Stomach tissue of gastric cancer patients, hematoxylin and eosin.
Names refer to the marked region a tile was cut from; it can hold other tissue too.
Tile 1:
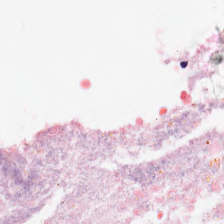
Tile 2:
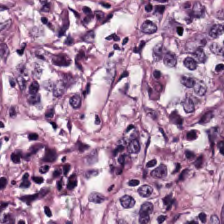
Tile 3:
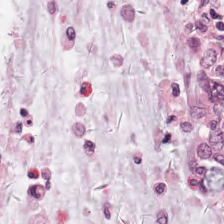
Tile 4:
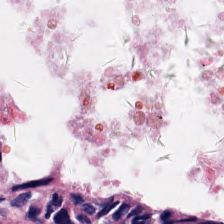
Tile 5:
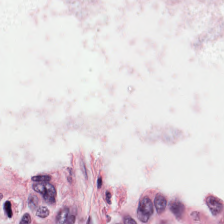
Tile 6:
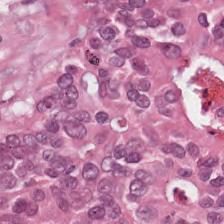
Tile 1: mucus.
Tile 2: tumor epithelium.
Tile 3: mucus.
Tile 4: mucus.
Tile 5: mucus.
Tile 6: tumor epithelium.